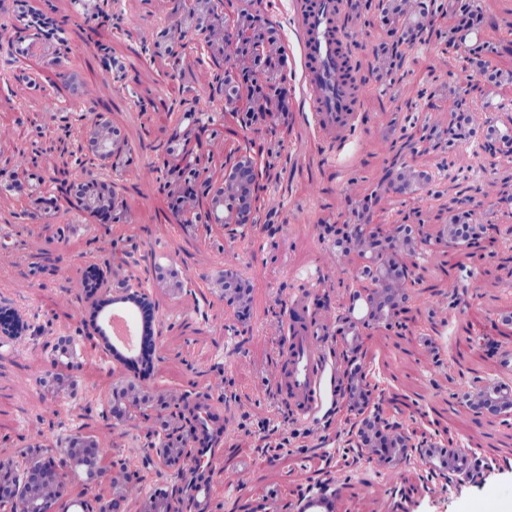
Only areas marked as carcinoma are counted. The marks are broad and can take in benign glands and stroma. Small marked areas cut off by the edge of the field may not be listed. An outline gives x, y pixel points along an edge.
H&E section of a prostate core biopsy.
Prostatic adenocarcinoma, Gleason pattern 4 in nearly all of the tissue.
Pattern 4:
0,0 0,511 428,511 511,456 511,0